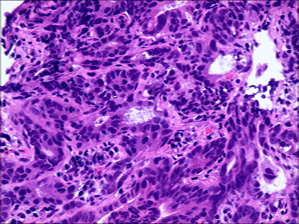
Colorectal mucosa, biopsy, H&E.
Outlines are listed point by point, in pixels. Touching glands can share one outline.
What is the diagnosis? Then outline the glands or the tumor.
Adenocarcinoma.
Tumor epithelium:
4,14 6,53 28,37 47,45 0,86 0,108 35,148 33,160 0,158 0,223 18,203 71,198 58,170 101,132 127,145 106,166 105,198 46,223 211,223 233,195 261,195 260,150 298,157 298,128 273,126 253,94 200,74 215,43 269,0 24,0
233,217 234,223 254,223 257,219 258,212 252,208 243,207 239,208
287,15 286,16 286,27 282,35 290,46 291,52 284,59 282,66 285,79 287,81 297,82 298,81 298,22 290,15
298,176 292,178 290,194 292,209 291,223 298,223